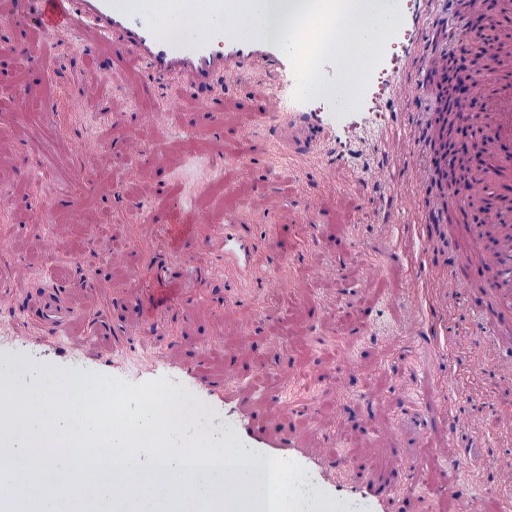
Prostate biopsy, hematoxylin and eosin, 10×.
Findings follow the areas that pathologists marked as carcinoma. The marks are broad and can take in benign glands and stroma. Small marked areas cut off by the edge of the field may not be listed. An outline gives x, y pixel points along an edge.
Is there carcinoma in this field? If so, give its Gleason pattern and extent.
Benign prostatic tissue; no carcinoma.